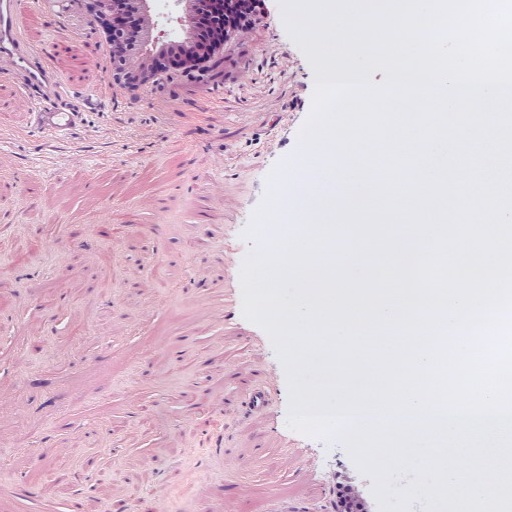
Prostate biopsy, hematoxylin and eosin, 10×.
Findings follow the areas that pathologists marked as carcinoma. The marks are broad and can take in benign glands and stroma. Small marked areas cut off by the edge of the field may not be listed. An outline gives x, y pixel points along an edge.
Adenocarcinoma of the prostate, Gleason pattern 4 in under 5% of the tissue.
Pattern 4:
33,90 39,103 38,121 34,130 35,136 44,137 62,129 75,128 75,112 67,108 59,108 45,98 38,89